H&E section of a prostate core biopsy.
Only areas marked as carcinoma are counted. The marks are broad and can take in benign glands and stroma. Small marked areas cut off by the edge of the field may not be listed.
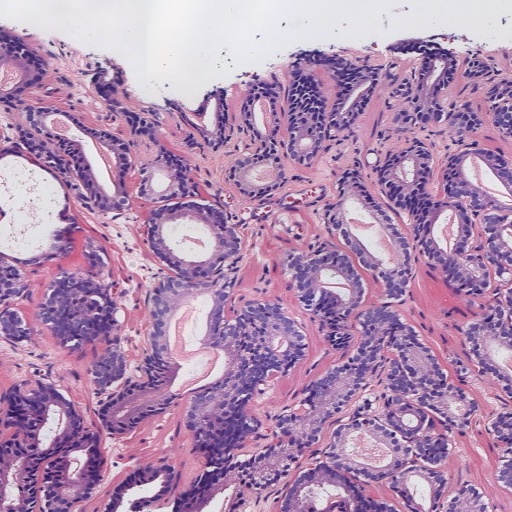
Adenocarcinoma, Gleason pattern 3 in about 90% of the tissue.